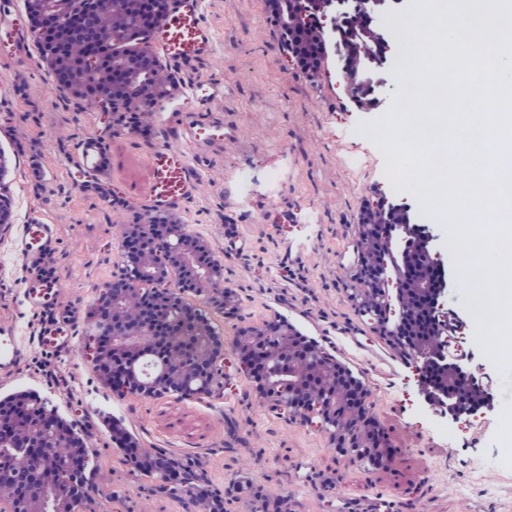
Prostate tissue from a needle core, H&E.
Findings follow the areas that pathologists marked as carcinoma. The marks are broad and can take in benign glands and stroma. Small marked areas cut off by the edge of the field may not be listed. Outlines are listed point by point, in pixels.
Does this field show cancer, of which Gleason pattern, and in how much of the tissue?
Yes: adenocarcinoma of the prostate, Gleason pattern 4.
Pattern 4 in about 35% of the tissue.
Cribriform glands are present.
Pattern 4:
(0, 399) (0, 505) (8, 511) (75, 511) (85, 501) (90, 482) (82, 427) (92, 423) (104, 428) (129, 466) (186, 511) (226, 511) (234, 503) (244, 511) (304, 511) (294, 496) (233, 476) (215, 491) (197, 456) (147, 443) (118, 422) (120, 400) (192, 397) (222, 406) (232, 399) (214, 310) (225, 323) (241, 379) (272, 420) (315, 437) (375, 480) (398, 462) (391, 427) (366, 384) (291, 324) (245, 313) (228, 285) (221, 248) (181, 216) (150, 208) (145, 199) (117, 246) (112, 278) (85, 318) (78, 345) (89, 384) (85, 405) (64, 397) (40, 372) (27, 374) (9, 398)
(18, 0) (32, 57) (57, 94) (89, 121) (90, 137) (71, 156) (81, 182) (97, 186) (109, 178) (107, 156) (120, 138) (142, 151) (145, 195) (157, 162) (176, 141) (175, 130) (156, 130) (150, 111) (168, 95) (169, 74) (149, 51) (148, 38) (194, 0)